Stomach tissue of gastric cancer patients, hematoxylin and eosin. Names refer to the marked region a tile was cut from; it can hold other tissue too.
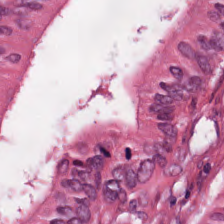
Tissue type: tumor epithelium.
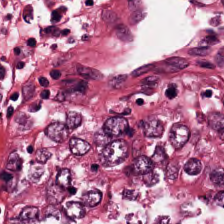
Tissue type: tumor epithelium.
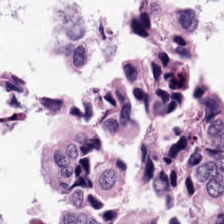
Tissue type: tumor epithelium.
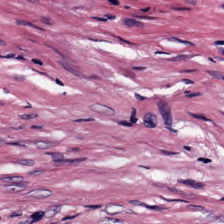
Tissue type: stroma.
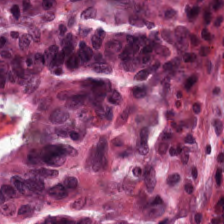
Tissue type: tumor epithelium.
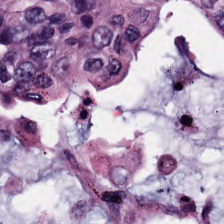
Tissue type: mucin.